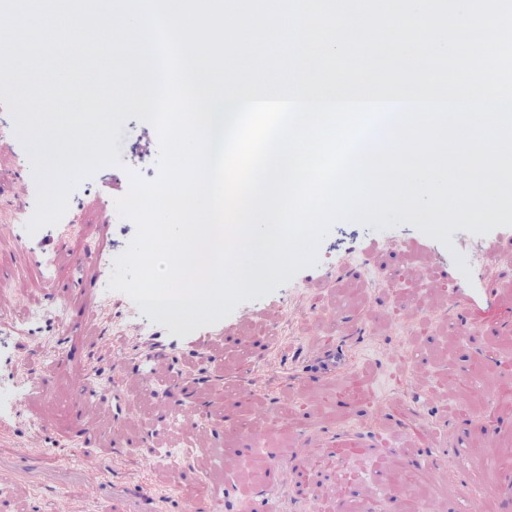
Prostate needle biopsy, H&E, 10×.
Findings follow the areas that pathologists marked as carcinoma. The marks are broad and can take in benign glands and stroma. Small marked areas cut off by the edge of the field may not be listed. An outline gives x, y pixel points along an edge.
Benign prostatic tissue; no carcinoma.